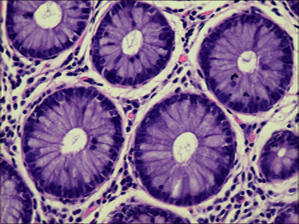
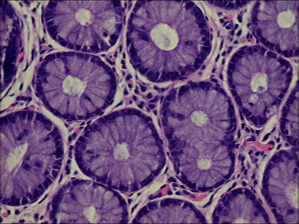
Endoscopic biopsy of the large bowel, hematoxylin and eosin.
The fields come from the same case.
Findings: benign colorectal glands without dysplasia.